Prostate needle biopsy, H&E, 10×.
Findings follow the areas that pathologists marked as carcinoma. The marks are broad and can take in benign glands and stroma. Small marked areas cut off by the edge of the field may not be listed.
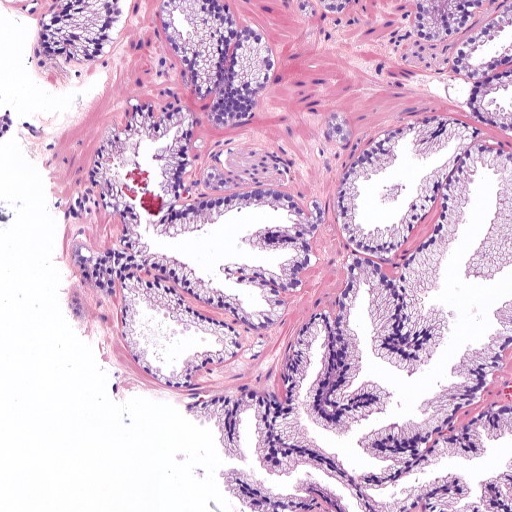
Prostatic adenocarcinoma, Gleason pattern 3 in nearly all of the tissue.